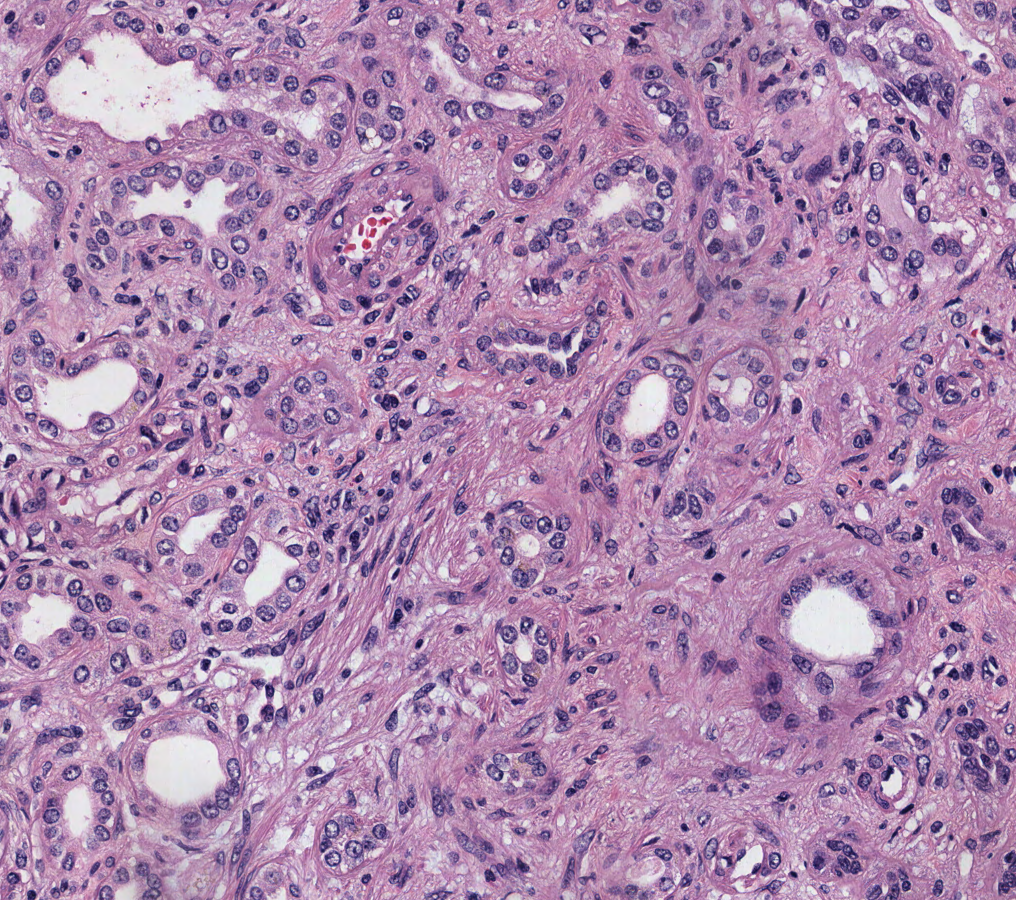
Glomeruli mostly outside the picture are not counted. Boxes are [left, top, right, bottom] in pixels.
Kidney section, H&E.
No glomeruli in this field.